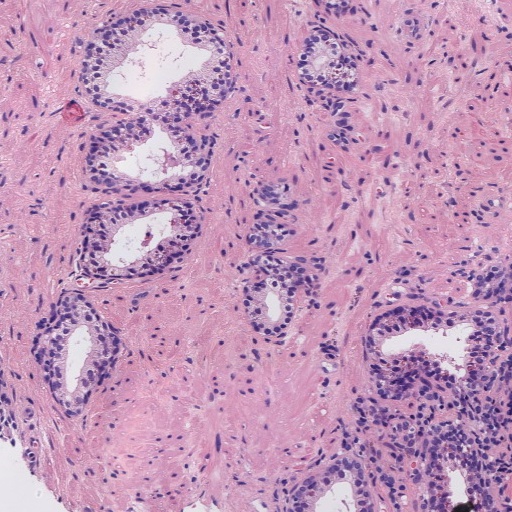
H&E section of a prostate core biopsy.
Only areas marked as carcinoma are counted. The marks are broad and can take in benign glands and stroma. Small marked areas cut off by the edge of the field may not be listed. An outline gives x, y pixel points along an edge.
No carcinoma. Benign prostate.